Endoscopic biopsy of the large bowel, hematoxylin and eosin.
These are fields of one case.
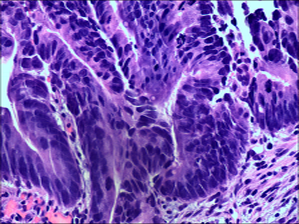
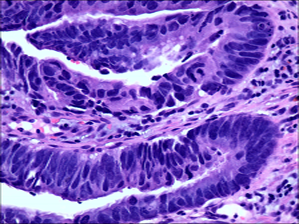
The findings are those of colorectal adenocarcinoma.